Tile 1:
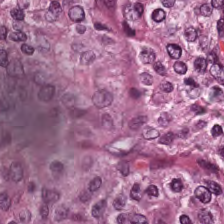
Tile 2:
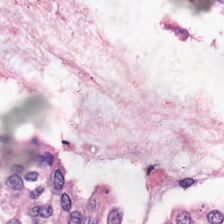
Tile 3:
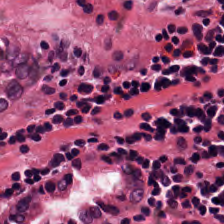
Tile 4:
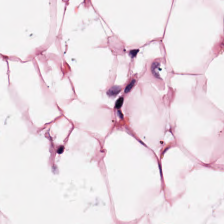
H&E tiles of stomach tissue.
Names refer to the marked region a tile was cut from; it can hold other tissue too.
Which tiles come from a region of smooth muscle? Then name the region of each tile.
None of them.
Tile 1: tumor epithelium.
Tile 2: mucin.
Tile 3: lymphocyte aggregate.
Tile 4: adipose tissue.